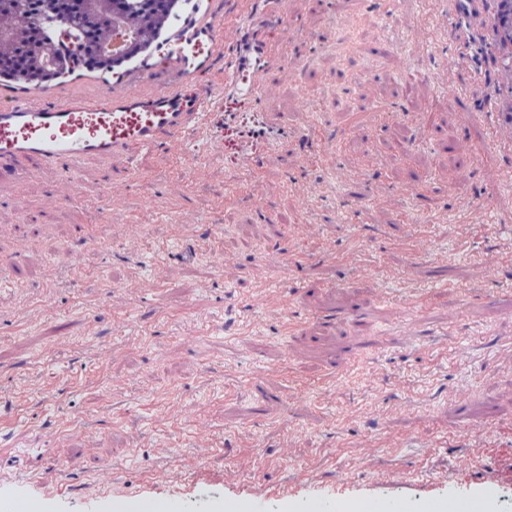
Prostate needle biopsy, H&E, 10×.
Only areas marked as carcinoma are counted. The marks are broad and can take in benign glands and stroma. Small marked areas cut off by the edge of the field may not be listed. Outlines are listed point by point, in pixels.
Adenocarcinoma, Gleason pattern 4 in about 5% of the tissue.
Pattern 4:
(0, 81) (28, 87) (116, 71) (155, 41) (184, 0) (0, 0)
(456, 0) (467, 63) (487, 96) (497, 84) (495, 124) (511, 141) (511, 0)